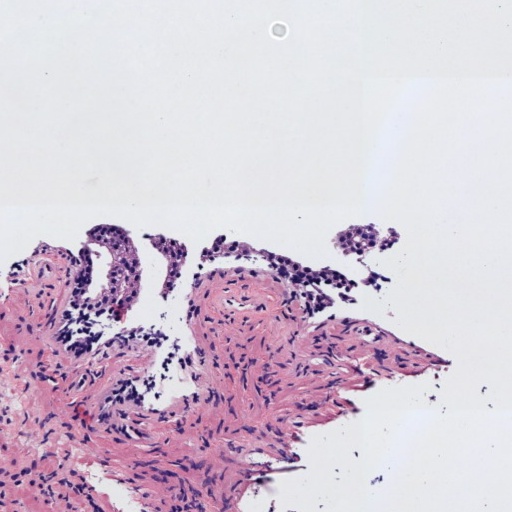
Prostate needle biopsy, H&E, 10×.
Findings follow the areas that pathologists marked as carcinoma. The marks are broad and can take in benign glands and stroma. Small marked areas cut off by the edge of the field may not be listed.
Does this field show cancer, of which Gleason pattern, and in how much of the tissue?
Benign prostatic tissue; no carcinoma.